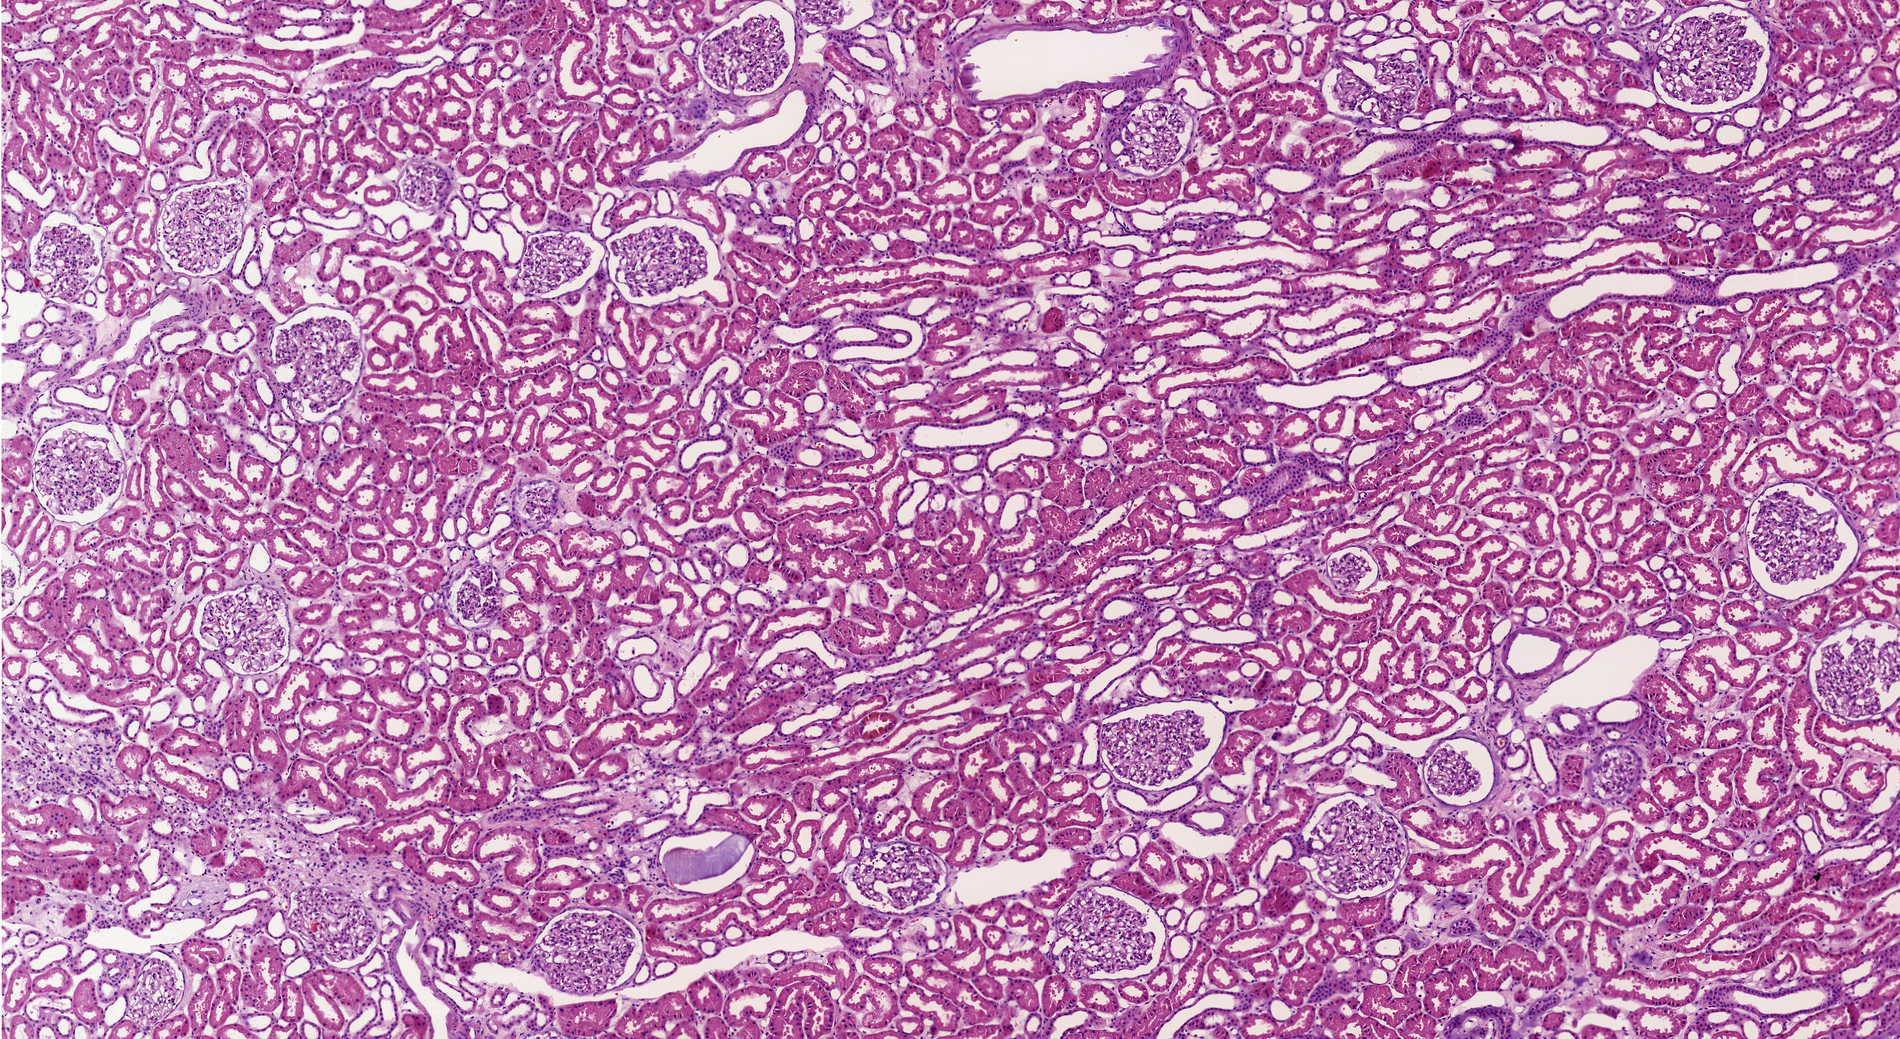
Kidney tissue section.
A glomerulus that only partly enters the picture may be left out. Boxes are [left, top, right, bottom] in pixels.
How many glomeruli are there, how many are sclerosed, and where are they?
26 glomeruli, none sclerotic.
Non-sclerosed:
- [25, 211, 105, 307]
- [30, 414, 132, 528]
- [126, 952, 189, 1032]
- [156, 176, 246, 283]
- [191, 581, 294, 679]
- [272, 303, 374, 430]
- [285, 881, 379, 967]
- [400, 157, 455, 211]
- [445, 557, 504, 629]
- [510, 477, 562, 534]
- [513, 231, 606, 302]
- [530, 906, 644, 997]
- [607, 214, 723, 308]
- [697, 0, 801, 104]
- [841, 842, 949, 912]
- [1051, 883, 1167, 981]
- [1096, 698, 1226, 794]
- [1109, 98, 1195, 180]
- [1297, 793, 1410, 903]
- [1321, 33, 1427, 129]
- [1327, 541, 1387, 599]
- [1422, 736, 1501, 809]
- [1583, 745, 1647, 800]
- [1650, 0, 1777, 119] (cut by the edge)
- [1746, 480, 1862, 602]
- [1805, 614, 1899, 725] (cut by the edge)